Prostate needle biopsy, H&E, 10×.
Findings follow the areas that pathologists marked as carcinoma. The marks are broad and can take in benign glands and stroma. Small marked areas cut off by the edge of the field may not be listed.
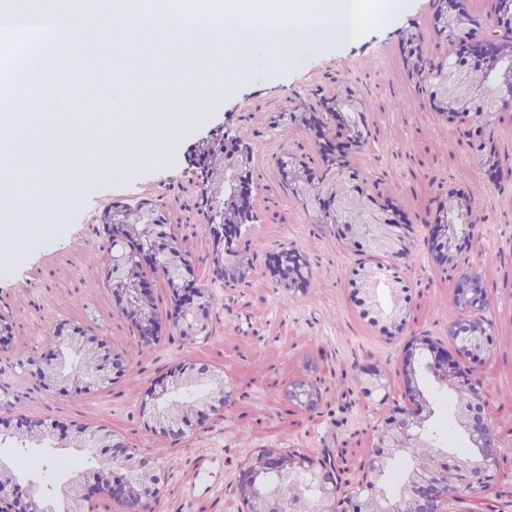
Prostatic adenocarcinoma, Gleason pattern 3 in about 90% of the tissue.